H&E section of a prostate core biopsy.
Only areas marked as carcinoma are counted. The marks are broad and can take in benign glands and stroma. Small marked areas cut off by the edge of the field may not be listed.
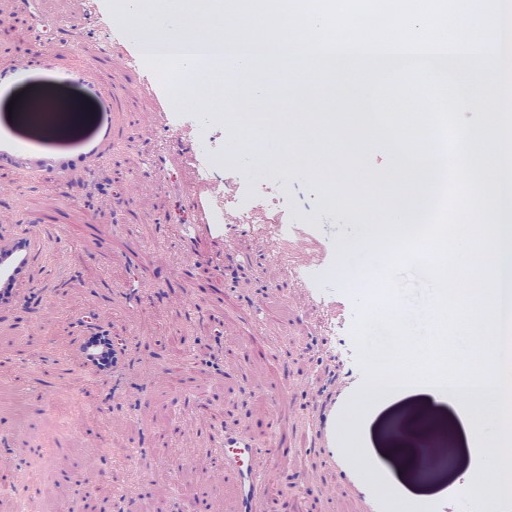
No carcinoma. Benign prostate.